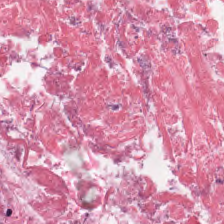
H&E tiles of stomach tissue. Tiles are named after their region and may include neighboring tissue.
Region of debris.
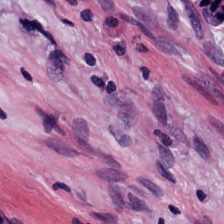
Region of stroma.
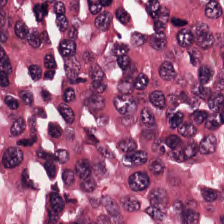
Region of tumor epithelium.
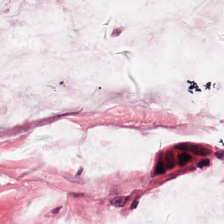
Region of mucin.